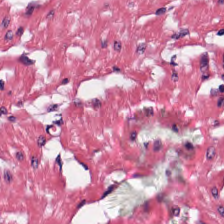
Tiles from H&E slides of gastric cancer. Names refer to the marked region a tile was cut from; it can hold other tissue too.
Smooth muscle.
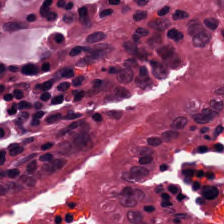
Tumor epithelium.